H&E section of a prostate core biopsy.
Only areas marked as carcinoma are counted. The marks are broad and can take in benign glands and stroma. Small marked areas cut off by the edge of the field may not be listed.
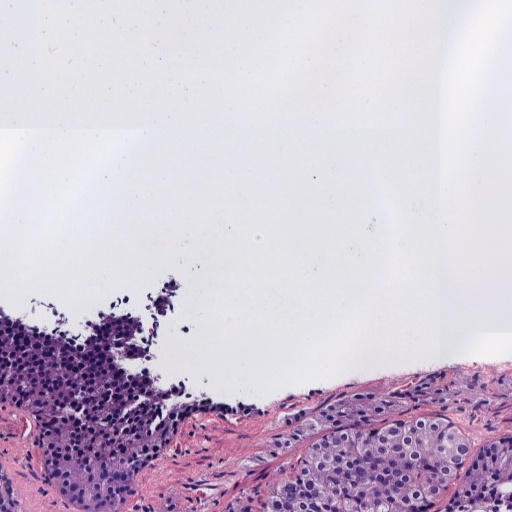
Diagnosis: prostatic adenocarcinoma
Gleason pattern 5: about 70% of the tissue